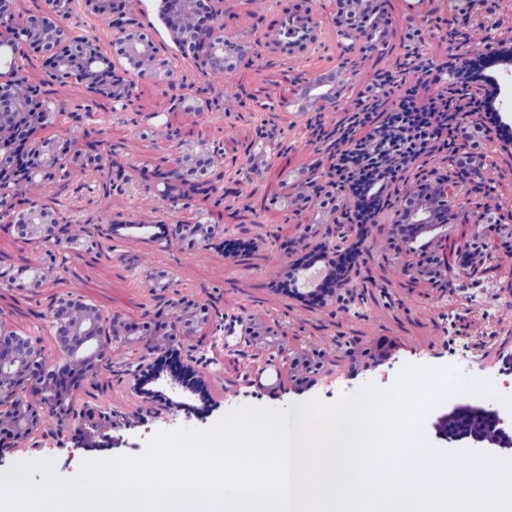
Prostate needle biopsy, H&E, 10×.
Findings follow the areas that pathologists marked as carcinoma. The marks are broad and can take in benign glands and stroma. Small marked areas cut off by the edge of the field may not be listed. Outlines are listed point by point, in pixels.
Adenocarcinoma of the prostate, Gleason pattern 4 in about 90% of the tissue.
Pattern 4:
0,0 0,454 193,399 360,288 511,302 511,0